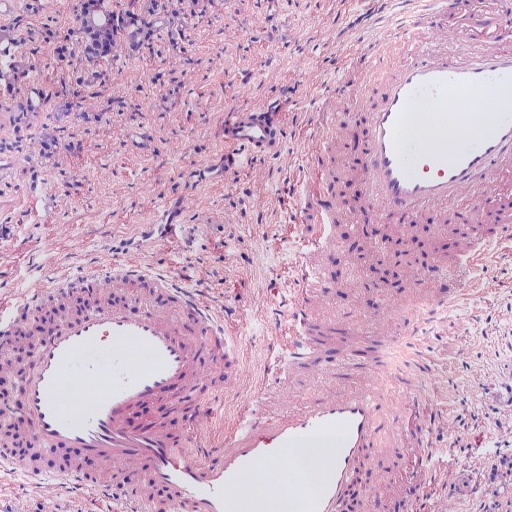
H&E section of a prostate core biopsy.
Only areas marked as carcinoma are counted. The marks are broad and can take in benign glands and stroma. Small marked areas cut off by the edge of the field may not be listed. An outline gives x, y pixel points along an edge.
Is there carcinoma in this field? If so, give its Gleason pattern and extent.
Yes: adenocarcinoma, Gleason pattern 5.
Pattern 5 in about 20% of the tissue.
Pattern 5:
0,270 17,267 83,205 95,158 112,140 136,154 185,136 181,179 134,233 136,246 157,252 202,193 267,148 311,79 285,75 230,107 184,107 198,61 183,35 214,0 0,0